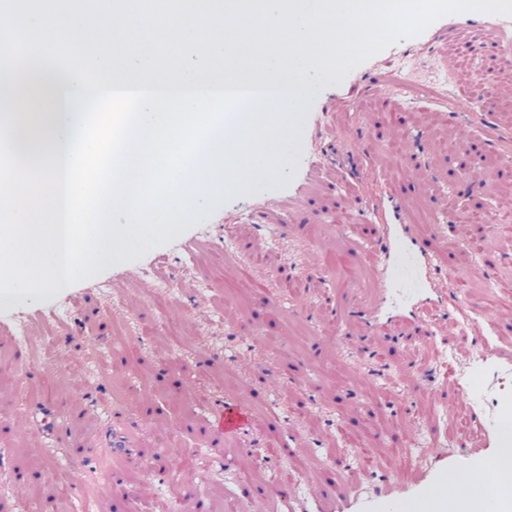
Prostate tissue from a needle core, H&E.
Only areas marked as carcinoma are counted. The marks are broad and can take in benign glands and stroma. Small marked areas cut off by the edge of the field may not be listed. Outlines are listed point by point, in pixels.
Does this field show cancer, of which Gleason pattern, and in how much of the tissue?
No carcinoma. Benign prostate.